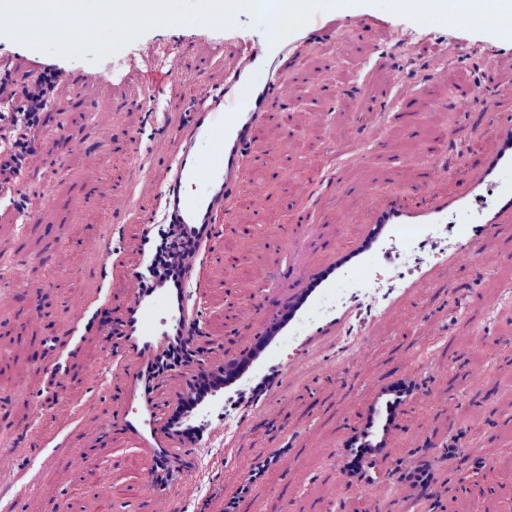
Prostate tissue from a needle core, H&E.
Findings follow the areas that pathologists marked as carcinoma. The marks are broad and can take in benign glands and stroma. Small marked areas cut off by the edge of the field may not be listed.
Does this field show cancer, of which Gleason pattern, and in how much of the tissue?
Benign prostatic tissue; no carcinoma.